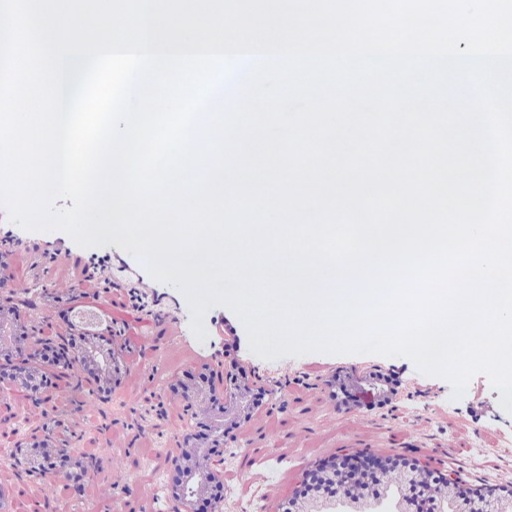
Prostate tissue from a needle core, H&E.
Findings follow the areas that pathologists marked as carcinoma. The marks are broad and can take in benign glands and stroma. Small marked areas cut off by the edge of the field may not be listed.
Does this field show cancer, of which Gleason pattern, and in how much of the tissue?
Yes: prostatic adenocarcinoma, Gleason pattern 4.
Pattern 4 in about 40% of the tissue.
No cribriform glands.